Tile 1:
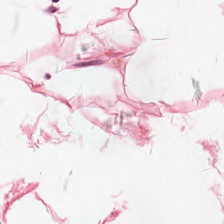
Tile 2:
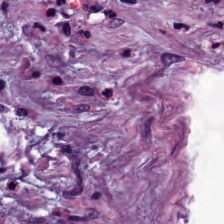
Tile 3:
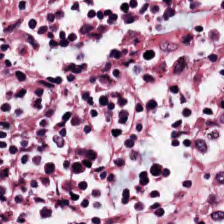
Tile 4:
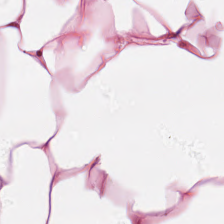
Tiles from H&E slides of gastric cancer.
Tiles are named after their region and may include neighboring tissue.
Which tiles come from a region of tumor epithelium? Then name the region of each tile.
None of them.
Tile 1: adipose tissue.
Tile 2: stroma.
Tile 3: lymphocyte aggregate.
Tile 4: adipose tissue.